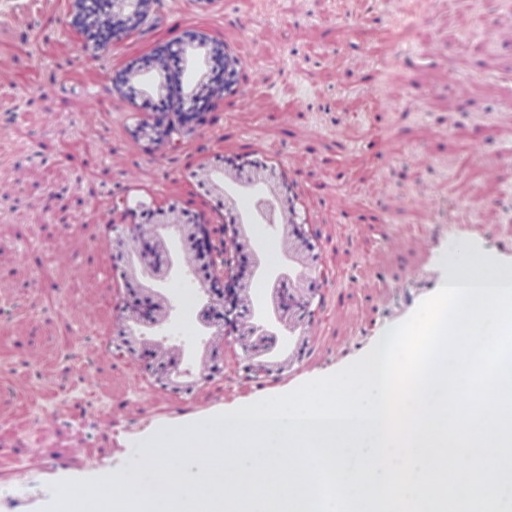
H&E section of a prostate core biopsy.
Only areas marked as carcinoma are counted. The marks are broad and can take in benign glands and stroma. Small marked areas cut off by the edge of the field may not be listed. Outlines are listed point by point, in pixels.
Benign prostatic tissue; no carcinoma.